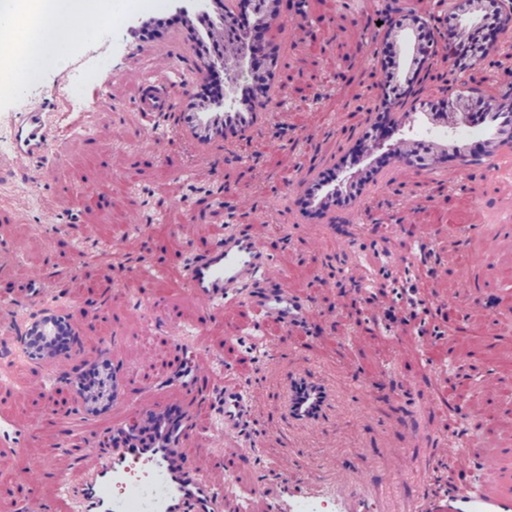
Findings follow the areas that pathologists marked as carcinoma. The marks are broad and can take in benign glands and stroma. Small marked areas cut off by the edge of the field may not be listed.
Prostate biopsy, hematoxylin and eosin, 10×.
No carcinoma. Benign prostate.